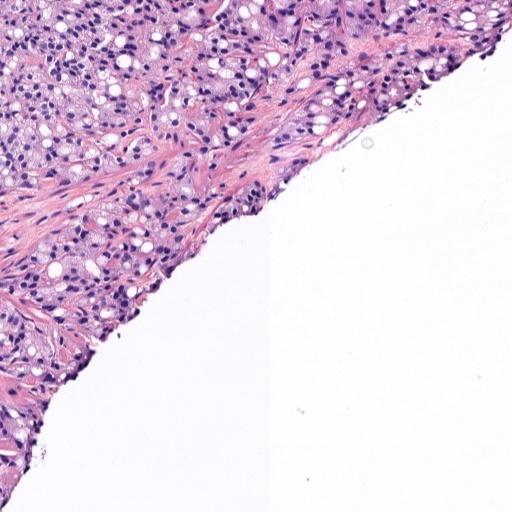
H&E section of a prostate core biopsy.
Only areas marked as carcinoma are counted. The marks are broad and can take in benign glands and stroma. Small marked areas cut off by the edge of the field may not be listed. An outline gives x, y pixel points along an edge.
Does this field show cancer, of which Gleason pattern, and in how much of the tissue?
Yes: prostatic adenocarcinoma, Gleason pattern 4.
Pattern 4 in nearly all of the tissue.
No cribriform glands.
Pattern 4:
0,506 47,419 4,379 52,385 132,296 504,27 511,0 0,0